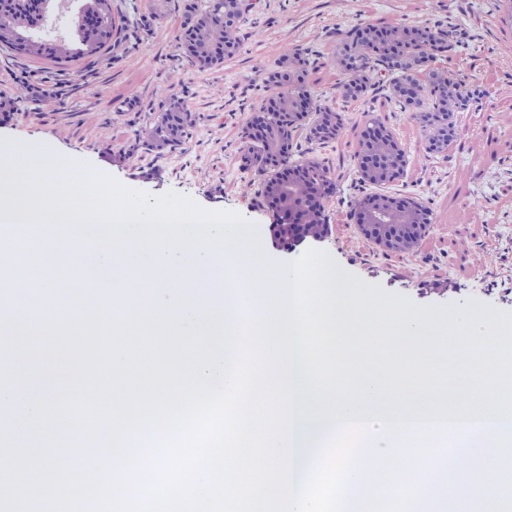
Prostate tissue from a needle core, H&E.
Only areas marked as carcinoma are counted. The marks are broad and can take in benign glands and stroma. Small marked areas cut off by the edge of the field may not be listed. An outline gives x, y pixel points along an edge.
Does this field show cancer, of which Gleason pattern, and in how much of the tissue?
Yes: adenocarcinoma, Gleason pattern 3.
Pattern 3 in about 60% of the tissue.
Pattern 3:
114,144 136,160 231,143 250,215 265,219 273,243 293,250 331,232 348,265 411,263 431,239 416,191 457,159 463,118 511,81 511,0 351,11 263,51 249,50 260,0 133,0 186,67 210,76 175,85 158,118 120,131